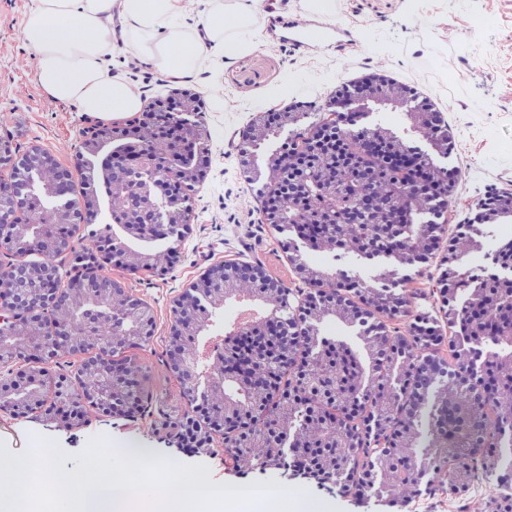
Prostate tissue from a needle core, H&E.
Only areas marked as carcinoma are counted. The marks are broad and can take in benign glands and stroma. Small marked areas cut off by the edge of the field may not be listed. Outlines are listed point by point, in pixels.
Prostatic adenocarcinoma, Gleason pattern 4 in about 90% of the tissue.
Pattern 4:
0,57 0,410 383,511 511,511 511,166 478,163 455,102 382,68 174,84 81,125